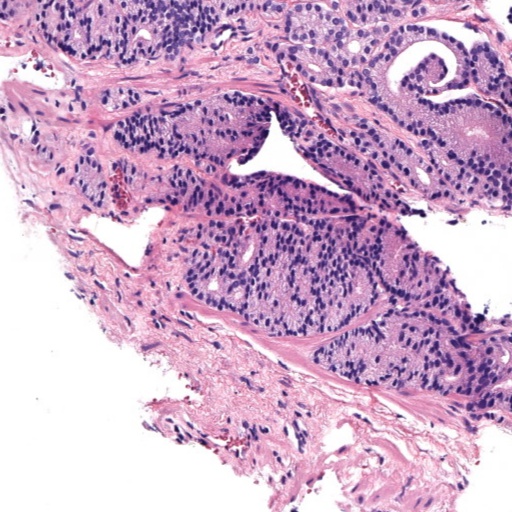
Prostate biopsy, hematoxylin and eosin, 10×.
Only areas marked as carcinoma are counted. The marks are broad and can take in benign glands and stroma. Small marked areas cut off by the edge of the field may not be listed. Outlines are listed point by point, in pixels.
Prostatic adenocarcinoma, Gleason pattern 4 in about 60% of the tissue.
Pattern 4:
(0, 0) (0, 28) (30, 14) (64, 65) (123, 73) (101, 108) (136, 156) (226, 170) (260, 152) (269, 109) (310, 164) (379, 209) (412, 215) (381, 207) (472, 192) (511, 205) (511, 89) (493, 46) (383, 20) (466, 0)
(81, 140) (74, 190) (100, 213) (122, 202) (117, 172) (135, 202) (192, 220) (178, 227) (177, 242) (189, 253) (193, 306) (283, 347) (326, 344) (315, 365) (369, 393) (469, 414) (464, 405) (511, 411) (511, 336) (478, 332) (446, 275) (396, 224) (319, 185) (236, 181) (182, 165) (142, 170)